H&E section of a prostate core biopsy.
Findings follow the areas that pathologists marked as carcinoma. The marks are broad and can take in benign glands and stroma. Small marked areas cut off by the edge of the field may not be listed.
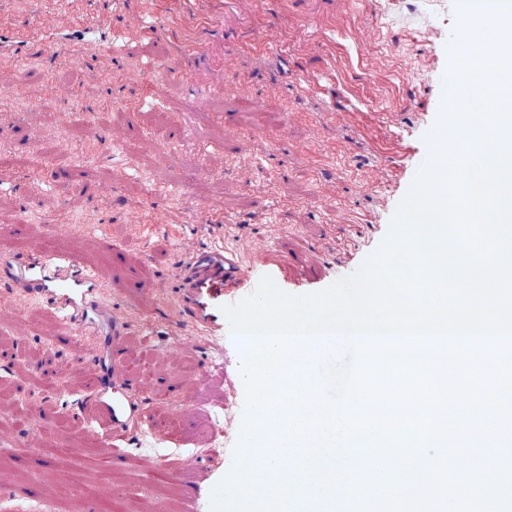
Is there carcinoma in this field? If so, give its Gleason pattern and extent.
Benign prostatic tissue; no carcinoma.